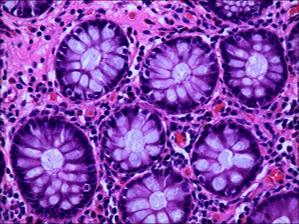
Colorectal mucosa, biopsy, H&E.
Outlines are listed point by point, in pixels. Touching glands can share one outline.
The tissue shows bland colorectal crypts without dysplasia.
Glands:
0,6 12,15 29,17 41,14 52,0 0,0
30,119 19,128 10,150 21,196 43,216 71,217 95,190 91,147 84,132 47,116
105,20 80,23 58,47 57,78 62,93 72,100 98,98 110,91 127,67 122,52 127,40
137,106 116,111 104,123 103,154 116,171 123,173 150,165 164,148 160,119
186,181 171,168 153,170 130,181 118,199 124,222 184,223 190,203
199,37 164,41 146,58 141,89 160,108 183,113 204,102 218,75 216,59
229,122 205,129 193,150 196,177 207,190 222,196 248,188 255,181 260,165 256,139 241,125
199,2 205,9 212,10 221,19 240,24 248,20 256,10 268,6 271,0 201,0
249,29 223,40 221,51 224,82 244,104 256,107 276,96 287,71 277,36
298,192 282,191 267,197 255,206 245,223 298,223
298,21 292,28 288,37 289,42 288,58 297,69 298,69